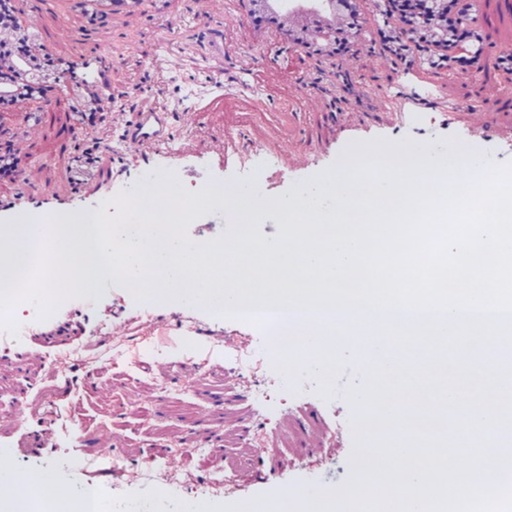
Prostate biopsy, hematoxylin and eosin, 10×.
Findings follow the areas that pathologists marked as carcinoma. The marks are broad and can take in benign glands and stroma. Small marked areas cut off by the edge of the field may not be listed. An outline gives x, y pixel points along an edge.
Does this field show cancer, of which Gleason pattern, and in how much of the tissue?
Yes: prostatic adenocarcinoma, Gleason pattern 4.
Pattern 4 in about 25% of the tissue.
Pattern 4:
13,0 0,0 0,181 25,170 32,158 32,145 17,138 9,124 43,99 53,104 58,121 54,150 61,161 110,140 128,105 113,65 75,63 60,55 19,16
244,0 248,39 279,61 288,57 302,75 293,94 304,102 305,114 338,128 360,108 338,84 338,71 372,47 421,77 449,77 478,68 493,45 485,0 290,0 289,6